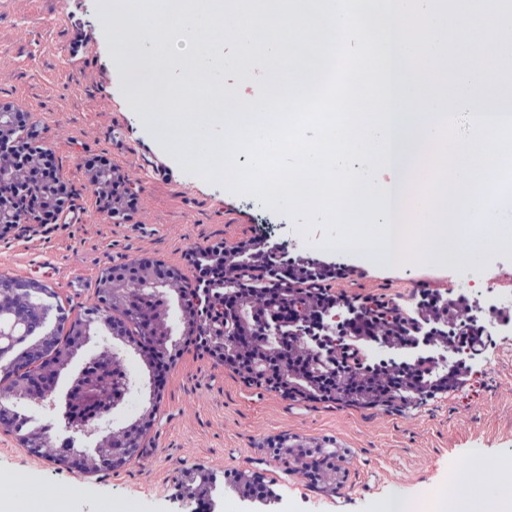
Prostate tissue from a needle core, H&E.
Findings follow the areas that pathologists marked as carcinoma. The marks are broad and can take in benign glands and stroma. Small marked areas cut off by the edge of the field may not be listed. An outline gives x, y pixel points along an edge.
Adenocarcinoma, Gleason pattern 4 in about 50% of the tissue.
There is a cribriform component.
Pattern 4:
487,366 457,333 424,327 384,284 306,252 279,251 271,232 177,258 155,247 92,278 73,275 72,302 27,276 0,273 0,432 72,477 112,473 157,422 163,385 189,351 282,404 335,413 417,413 469,387
0,100 0,249 71,233 84,208 62,173 61,154 36,137 25,106
82,162 82,177 93,187 94,211 103,219 113,221 155,245 153,231 142,219 142,193 132,166 111,154 95,154